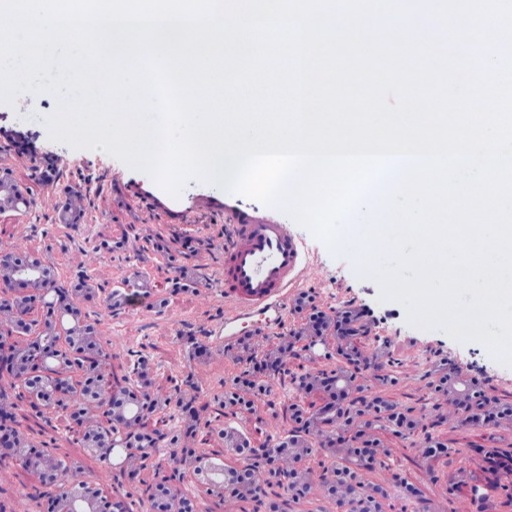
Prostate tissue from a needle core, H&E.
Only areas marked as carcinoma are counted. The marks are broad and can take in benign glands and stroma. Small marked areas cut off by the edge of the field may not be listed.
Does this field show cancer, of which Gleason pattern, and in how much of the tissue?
Yes: adenocarcinoma, Gleason pattern 4.
Pattern 4 in about 75% of the tissue.